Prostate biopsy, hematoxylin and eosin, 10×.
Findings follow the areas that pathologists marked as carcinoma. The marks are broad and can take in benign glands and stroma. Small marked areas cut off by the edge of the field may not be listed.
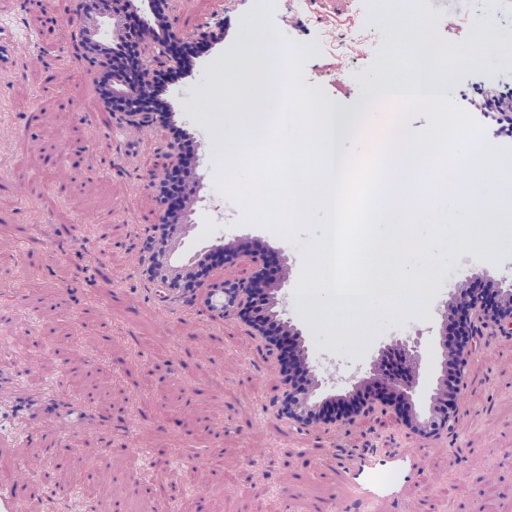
No carcinoma. Benign prostate.